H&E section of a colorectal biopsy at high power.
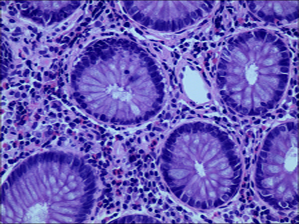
Findings: benign colorectal glands without dysplasia.